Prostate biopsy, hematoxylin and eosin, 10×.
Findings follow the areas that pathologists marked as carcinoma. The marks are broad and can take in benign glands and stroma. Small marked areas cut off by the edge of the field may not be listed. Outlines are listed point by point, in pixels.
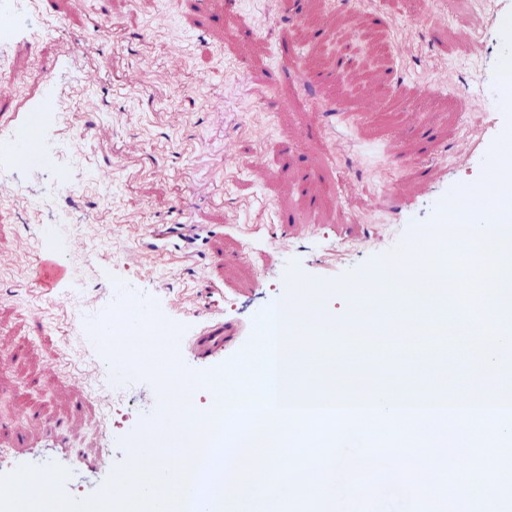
Benign prostatic tissue; no carcinoma.